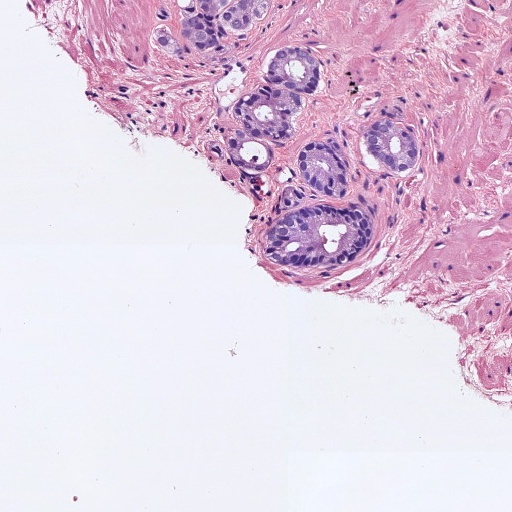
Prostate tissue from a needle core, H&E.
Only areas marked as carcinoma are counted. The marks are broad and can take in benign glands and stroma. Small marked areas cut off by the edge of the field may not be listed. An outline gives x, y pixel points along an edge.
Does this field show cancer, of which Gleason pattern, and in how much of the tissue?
Yes: adenocarcinoma, Gleason pattern 3.
Pattern 3 in about 20% of the tissue.
Pattern 3:
171,0 184,15 180,28 188,47 208,66 270,85 267,94 232,115 223,132 230,159 259,190 251,220 294,199 335,189 396,190 419,172 419,125 405,115 390,112 353,130 316,124 312,96 319,51 307,41 273,44 265,32 272,10 268,0